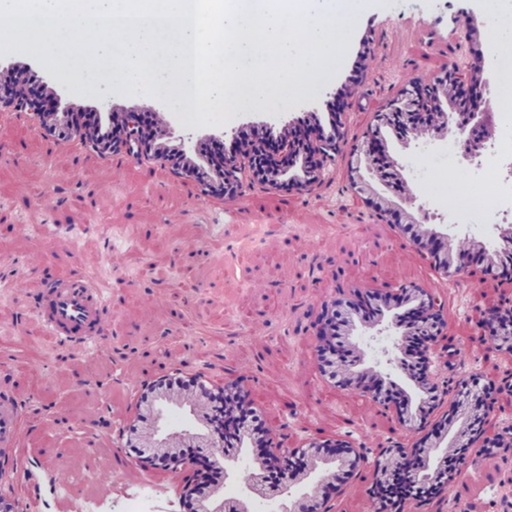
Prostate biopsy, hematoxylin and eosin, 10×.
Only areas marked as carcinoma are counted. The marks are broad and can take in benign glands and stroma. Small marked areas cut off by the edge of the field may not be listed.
Benign prostatic tissue; no carcinoma.